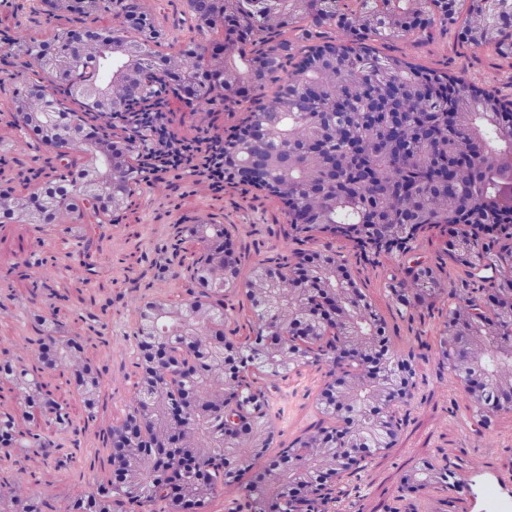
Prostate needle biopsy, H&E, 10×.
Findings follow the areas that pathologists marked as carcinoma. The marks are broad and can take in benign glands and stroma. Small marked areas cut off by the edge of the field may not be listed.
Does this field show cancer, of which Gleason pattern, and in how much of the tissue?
Yes: adenocarcinoma of the prostate, Gleason pattern 4.
Pattern 4 in about 70% of the tissue.
Cribriform glands are present.